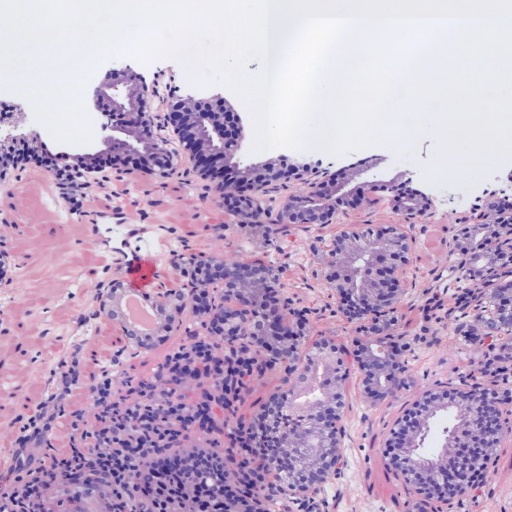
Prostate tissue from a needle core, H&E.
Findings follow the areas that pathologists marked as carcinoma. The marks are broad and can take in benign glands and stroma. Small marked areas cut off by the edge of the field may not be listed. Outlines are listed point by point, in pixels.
Prostatic adenocarcinoma, Gleason pattern 3 in about 35% of the tissue.
Pattern 3:
511,182 505,191 473,206 452,230 454,244 432,263 430,302 420,315 420,335 406,337 396,319 414,289 410,235 431,215 431,204 411,193 402,167 345,195 378,163 375,154 338,166 303,191 292,186 265,193 224,189 218,202 251,229 252,253 245,264 233,269 225,257 186,248 175,256 185,287 160,296 133,283 111,283 108,310 126,336 146,350 159,350 180,336 186,318 211,316 206,329 217,342 238,337 271,360 284,359 288,367 282,385 249,415 246,430 277,467 284,486 321,491 343,470 349,454 346,421 354,407 349,377 355,368 366,401 379,407 421,392 423,374 408,362 418,346 428,343 428,350 432,346 464,367 511,328